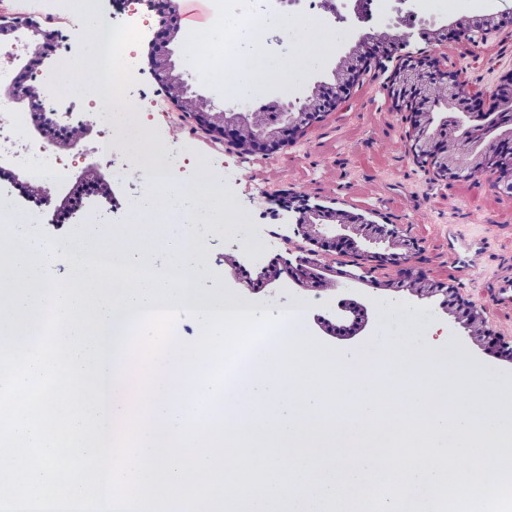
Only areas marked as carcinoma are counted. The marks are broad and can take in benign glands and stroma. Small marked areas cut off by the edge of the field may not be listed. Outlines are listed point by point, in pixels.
H&E section of a prostate core biopsy.
No carcinoma. Benign prostate.